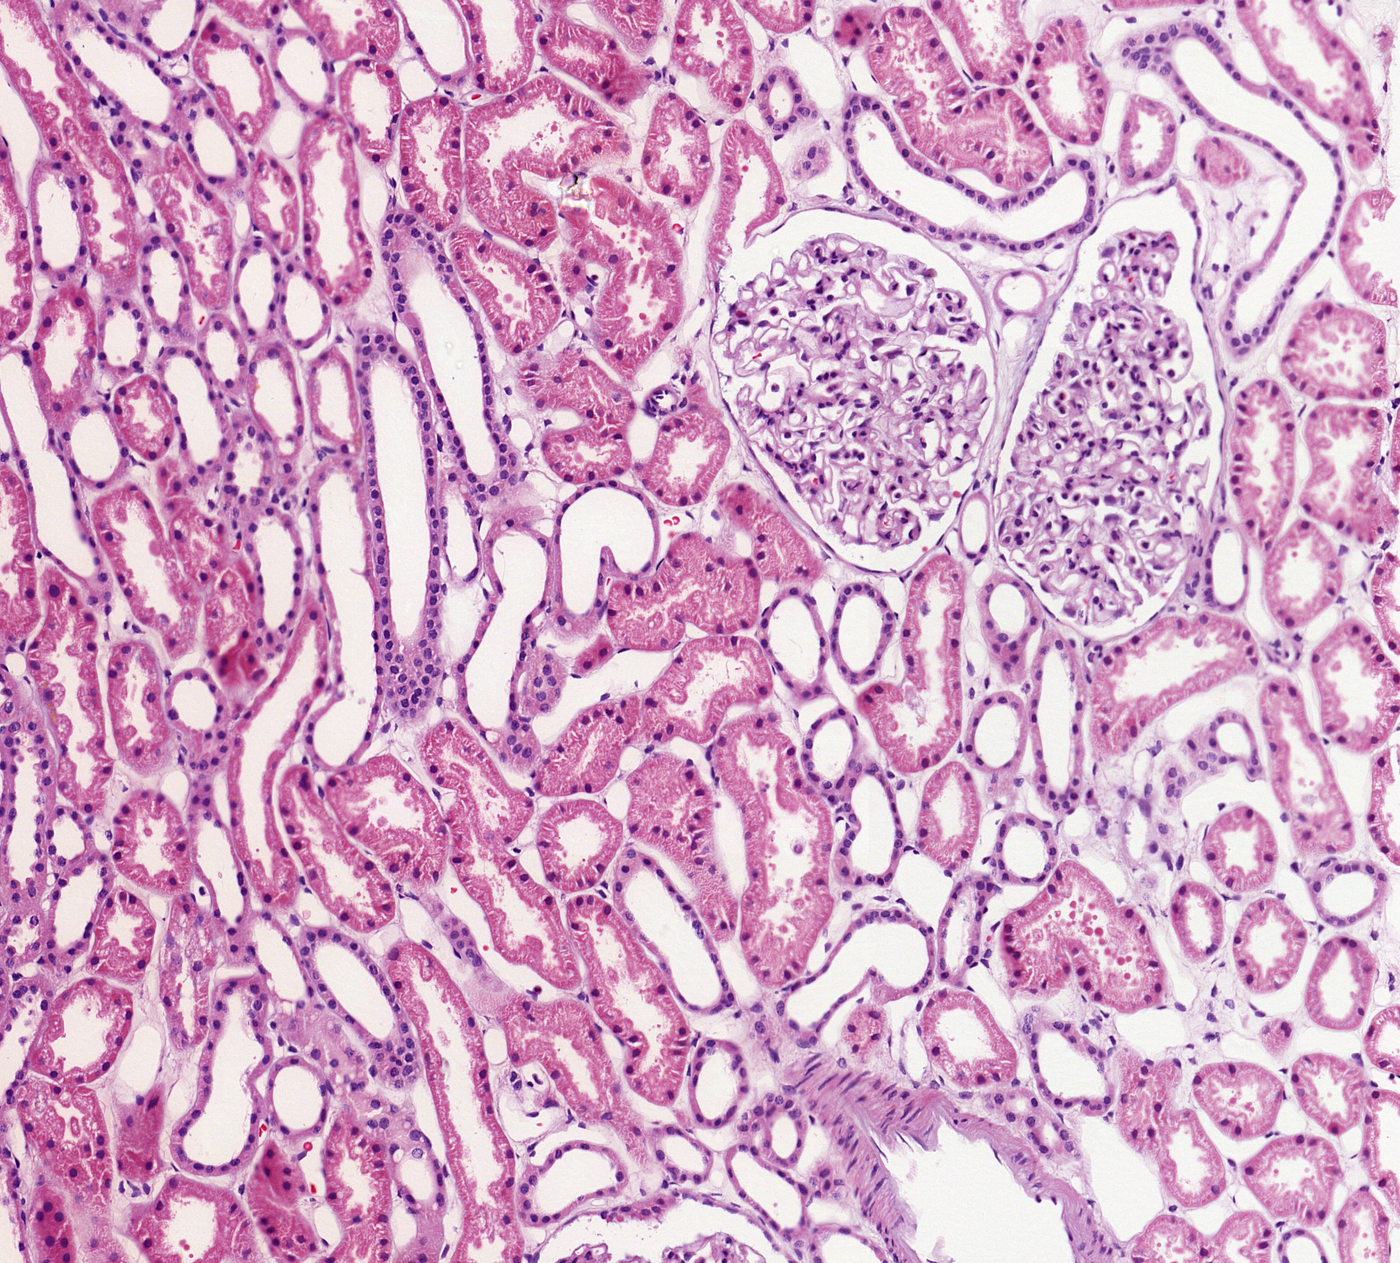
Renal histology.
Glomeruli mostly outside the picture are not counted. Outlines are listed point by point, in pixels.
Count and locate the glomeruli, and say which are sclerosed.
2 glomeruli, none sclerotic.
Non-sclerosed:
- 799,167 702,283 715,434 792,561 940,582 994,484 999,300 916,174
- 1104,175 995,394 996,598 1137,649 1240,543 1244,393 1210,248